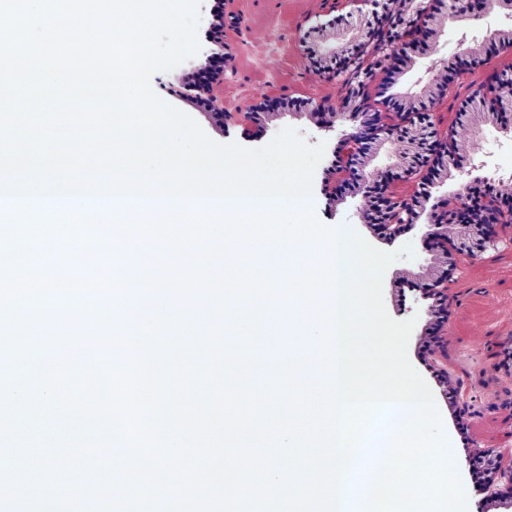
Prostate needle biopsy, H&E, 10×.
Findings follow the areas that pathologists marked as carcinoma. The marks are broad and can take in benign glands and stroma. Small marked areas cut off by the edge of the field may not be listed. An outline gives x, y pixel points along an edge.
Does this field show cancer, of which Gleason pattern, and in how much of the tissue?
No carcinoma. Benign prostate.